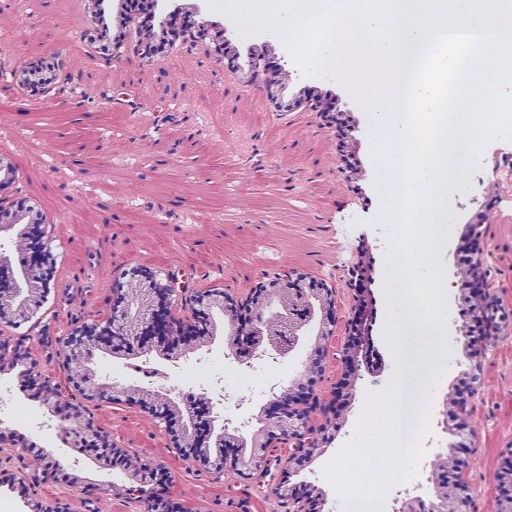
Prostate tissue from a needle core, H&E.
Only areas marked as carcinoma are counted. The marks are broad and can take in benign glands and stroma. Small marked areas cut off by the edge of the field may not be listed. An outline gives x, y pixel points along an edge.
No carcinoma. Benign prostate.